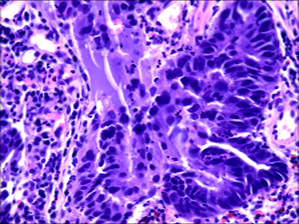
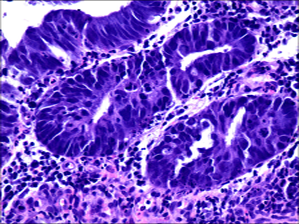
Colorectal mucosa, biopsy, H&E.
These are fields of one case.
The findings are those of adenocarcinoma.